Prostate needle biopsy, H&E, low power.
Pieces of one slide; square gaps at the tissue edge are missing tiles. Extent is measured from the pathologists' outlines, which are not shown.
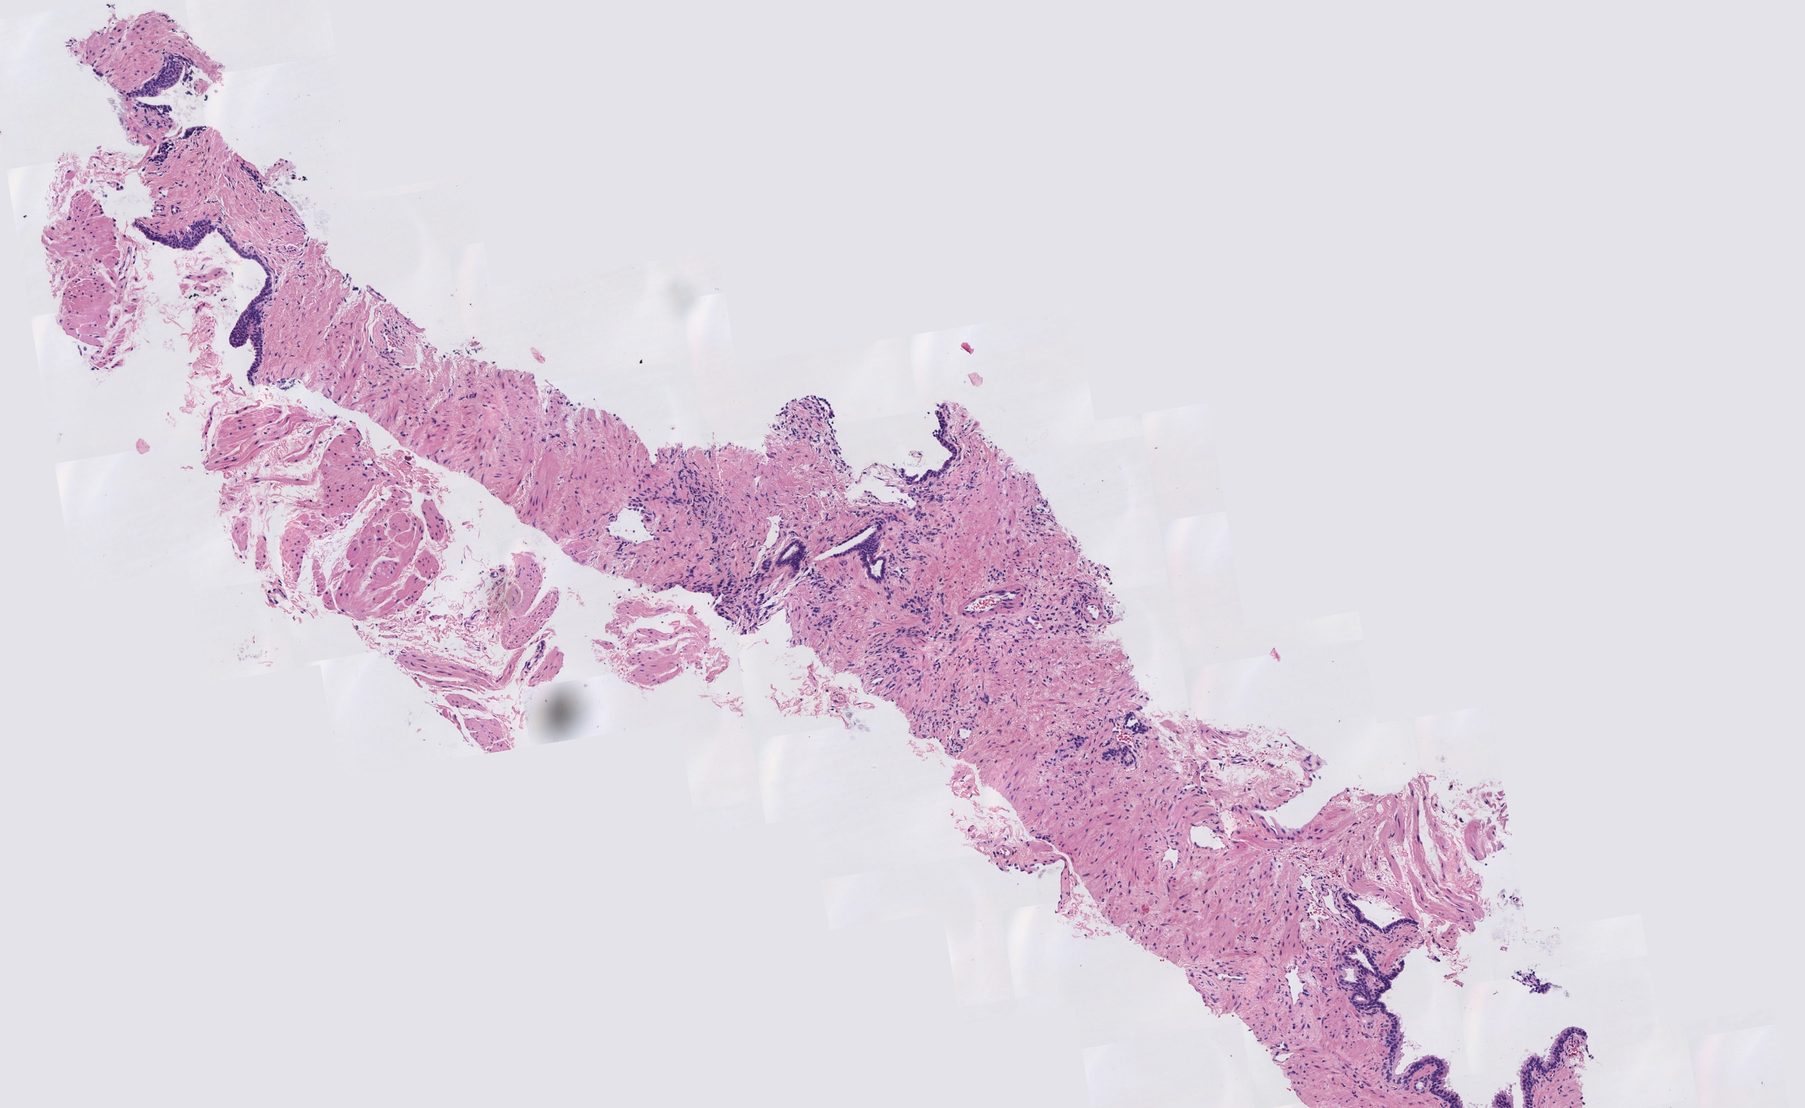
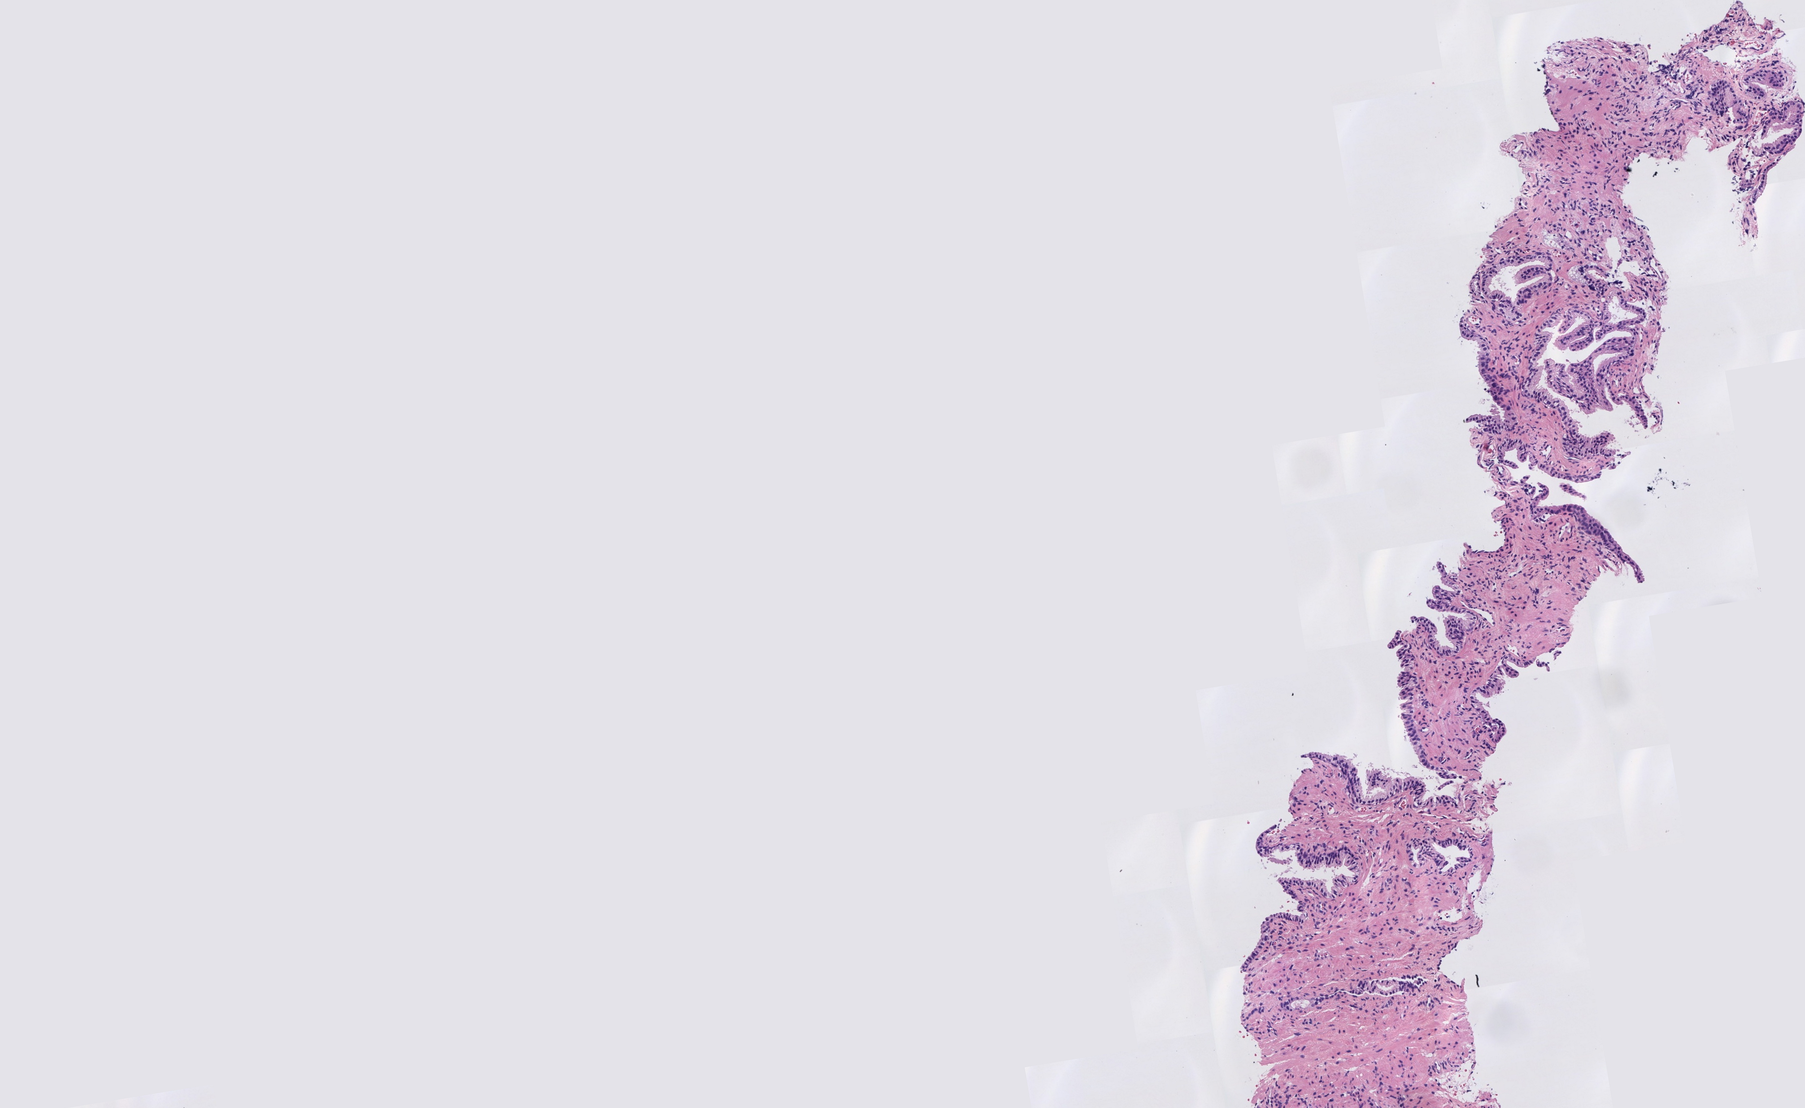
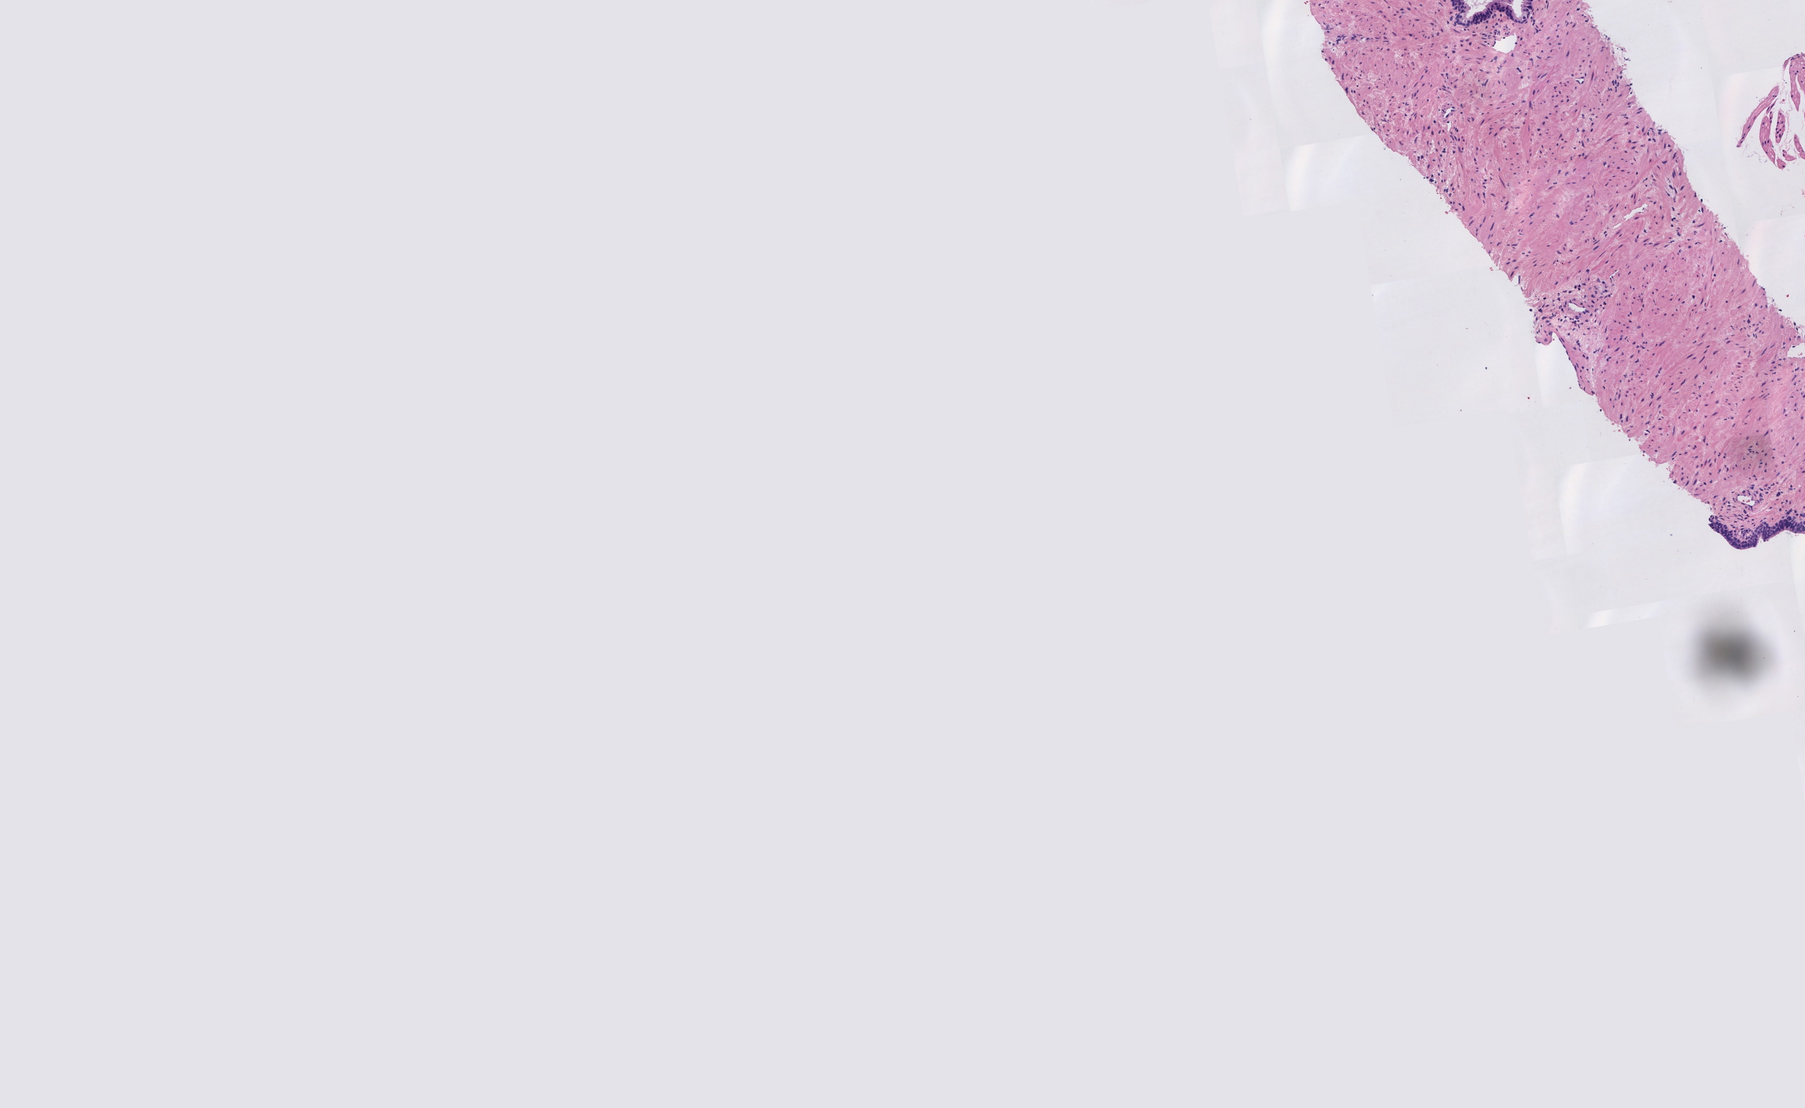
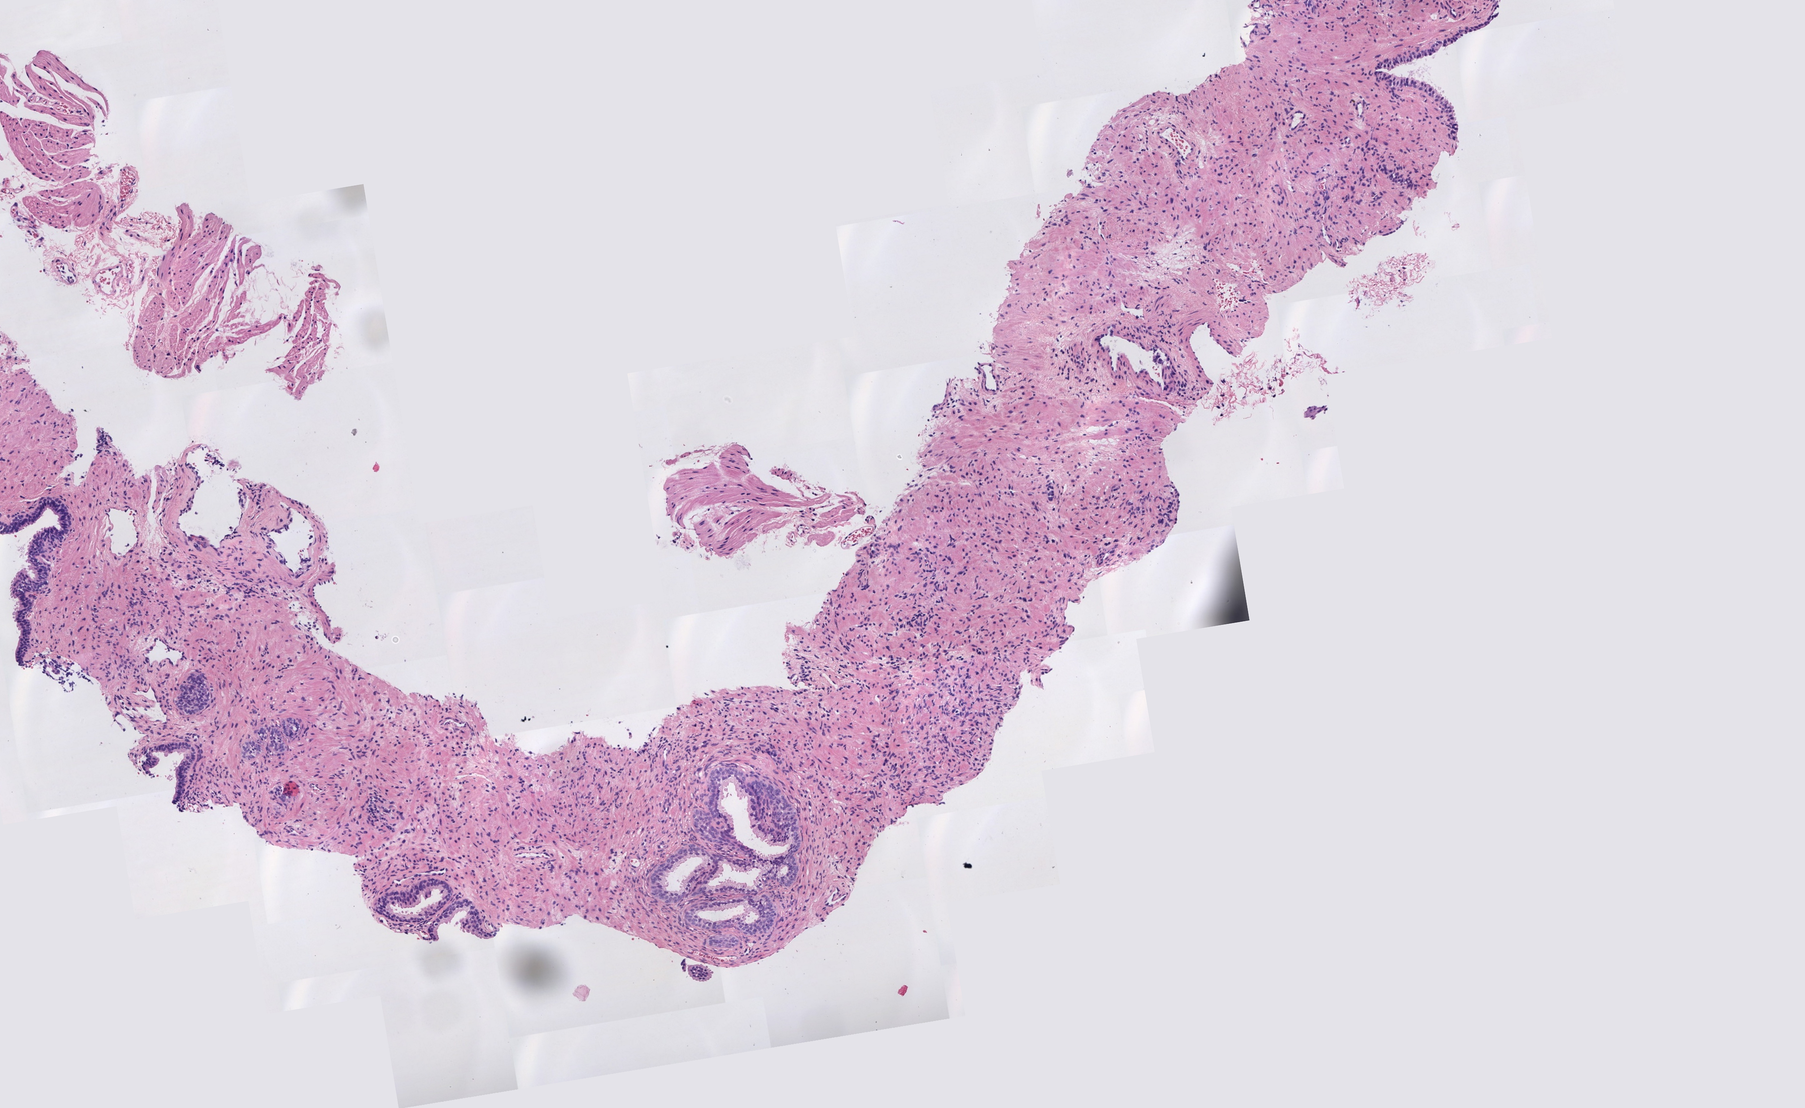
Diagnosis: benign prostatic tissue, negative for malignancy.